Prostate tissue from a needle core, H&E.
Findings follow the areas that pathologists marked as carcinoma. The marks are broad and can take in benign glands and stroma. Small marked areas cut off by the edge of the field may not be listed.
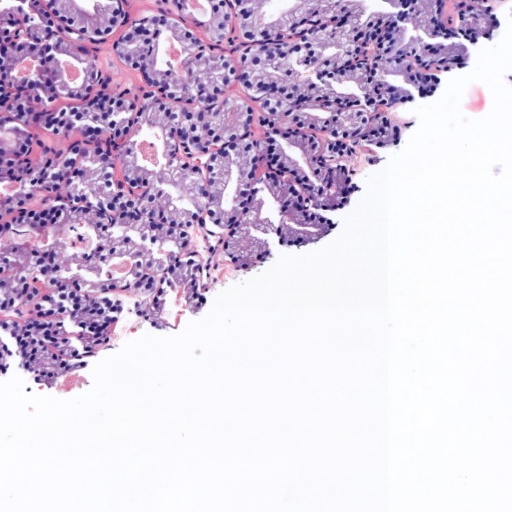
Prostatic adenocarcinoma, Gleason pattern 4 in nearly all of the tissue.